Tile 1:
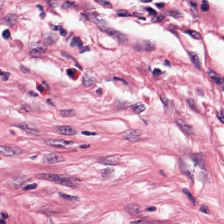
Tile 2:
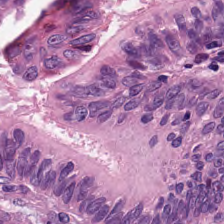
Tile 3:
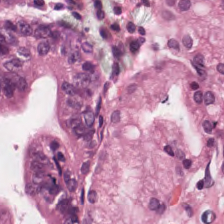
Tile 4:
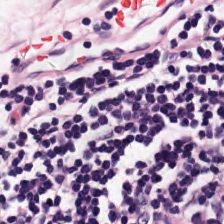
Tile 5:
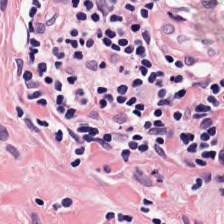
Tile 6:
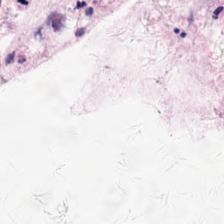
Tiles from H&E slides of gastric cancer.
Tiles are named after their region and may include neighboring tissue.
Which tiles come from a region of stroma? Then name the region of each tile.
Tile 1.
Tile 1: stroma.
Tile 2: tumor epithelium.
Tile 3: tumor epithelium.
Tile 4: lymphocyte aggregate.
Tile 5: lymphocyte aggregate.
Tile 6: mucus.